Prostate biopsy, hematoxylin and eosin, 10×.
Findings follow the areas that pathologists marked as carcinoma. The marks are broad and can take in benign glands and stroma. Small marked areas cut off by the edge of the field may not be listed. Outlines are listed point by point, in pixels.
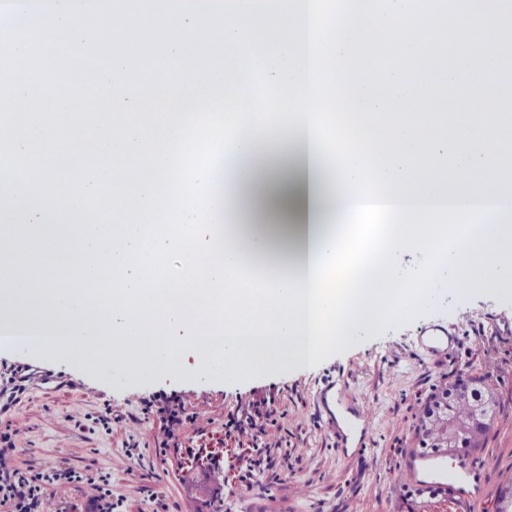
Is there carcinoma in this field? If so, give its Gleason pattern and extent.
Yes: adenocarcinoma, Gleason pattern 4.
Pattern 4 in about 10% of the tissue.
Pattern 4:
391,511 474,511 472,499 463,491 443,486 425,487 410,474 409,484 398,486
486,378 456,379 437,388 428,398 409,443 406,467 423,457 440,454 464,456 481,441 491,437 501,419 503,405 491,392 491,384